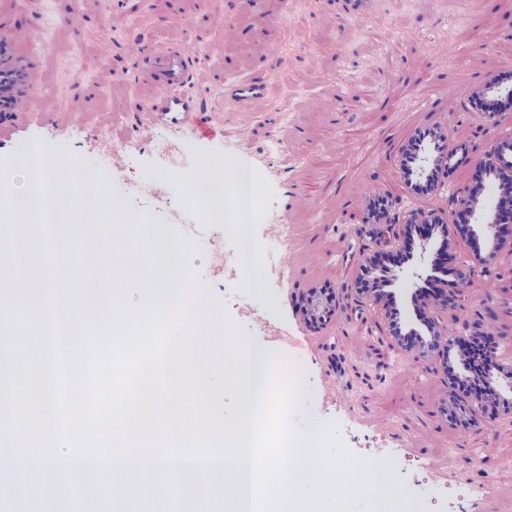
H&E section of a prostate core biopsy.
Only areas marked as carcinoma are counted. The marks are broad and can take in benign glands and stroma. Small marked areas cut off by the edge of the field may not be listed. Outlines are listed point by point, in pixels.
Benign prostatic tissue; no carcinoma.